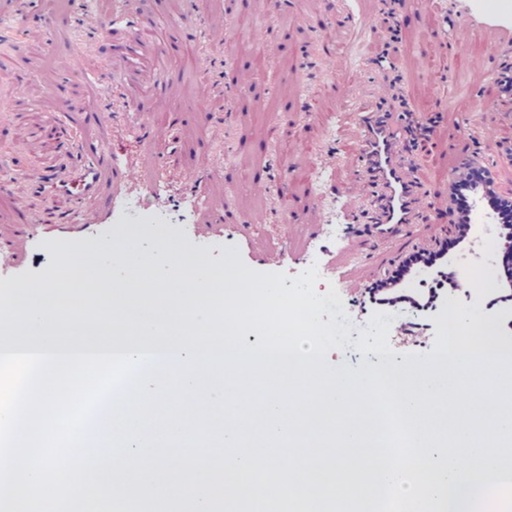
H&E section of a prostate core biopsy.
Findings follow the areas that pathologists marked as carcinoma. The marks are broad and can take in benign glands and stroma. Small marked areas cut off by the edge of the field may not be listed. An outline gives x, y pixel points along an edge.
Benign prostatic tissue; no carcinoma.